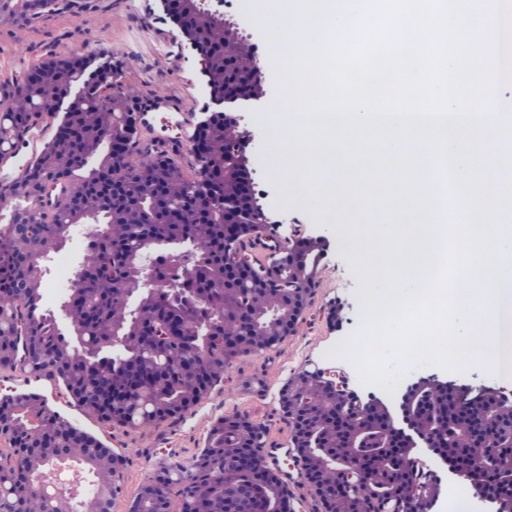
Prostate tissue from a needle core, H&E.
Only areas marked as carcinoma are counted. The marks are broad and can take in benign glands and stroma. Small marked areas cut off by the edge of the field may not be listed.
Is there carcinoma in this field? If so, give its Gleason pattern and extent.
Yes: adenocarcinoma of the prostate, Gleason pattern 4.
Pattern 4 in about 75% of the tissue.
There is a cribriform component.